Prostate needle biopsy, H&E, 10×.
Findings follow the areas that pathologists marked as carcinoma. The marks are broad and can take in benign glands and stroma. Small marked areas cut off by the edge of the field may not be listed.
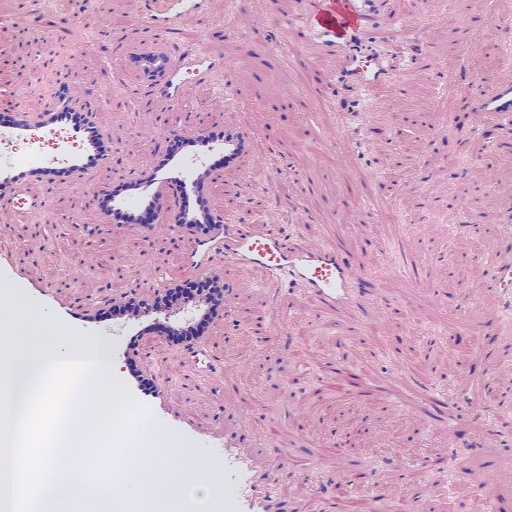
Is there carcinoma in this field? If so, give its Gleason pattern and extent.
Benign prostatic tissue; no carcinoma.